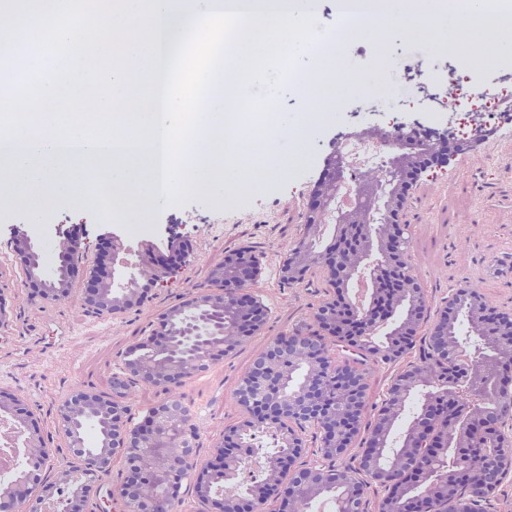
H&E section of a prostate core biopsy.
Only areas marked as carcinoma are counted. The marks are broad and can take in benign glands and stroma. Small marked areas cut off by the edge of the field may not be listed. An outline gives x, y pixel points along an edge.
Adenocarcinoma of the prostate, Gleason pattern 3 in about 90% of the tissue.
Pattern 3:
511,118 160,237 55,242 53,276 5,229 0,511 511,511 511,280 444,280